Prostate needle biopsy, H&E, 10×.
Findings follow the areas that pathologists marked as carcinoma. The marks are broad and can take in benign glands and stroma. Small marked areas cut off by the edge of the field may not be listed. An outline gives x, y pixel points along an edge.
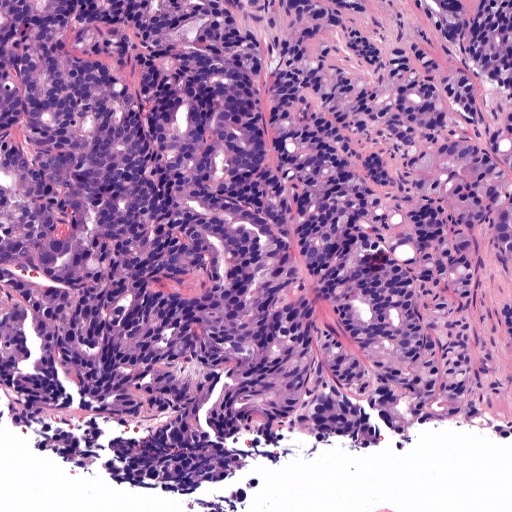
Prostatic adenocarcinoma, Gleason pattern 4 in about 15% of the tissue.
Cribriform pattern: absent.
Pattern 4:
0,0 0,264 77,288 190,272 201,261 133,94 99,64 57,60 80,0